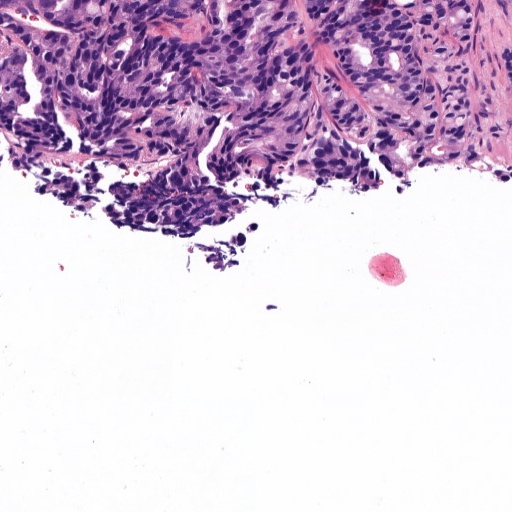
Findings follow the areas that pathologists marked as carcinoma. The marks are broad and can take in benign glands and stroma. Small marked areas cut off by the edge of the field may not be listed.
H&E section of a prostate core biopsy.
Prostatic adenocarcinoma, Gleason pattern 4 in under 5% of the tissue.
Cribriform pattern: absent.